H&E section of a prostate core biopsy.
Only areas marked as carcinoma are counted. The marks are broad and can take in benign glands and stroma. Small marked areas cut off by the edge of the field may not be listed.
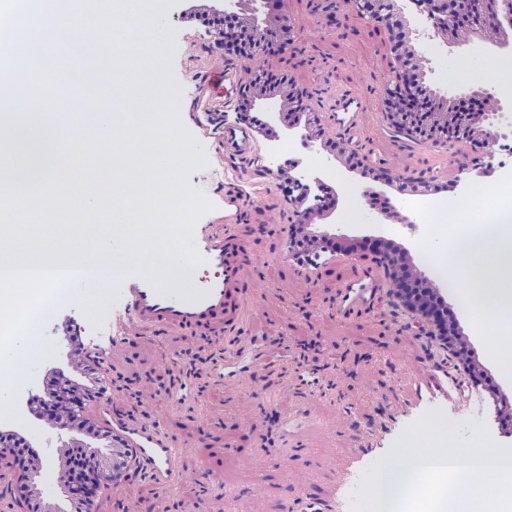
No carcinoma. Benign prostate.